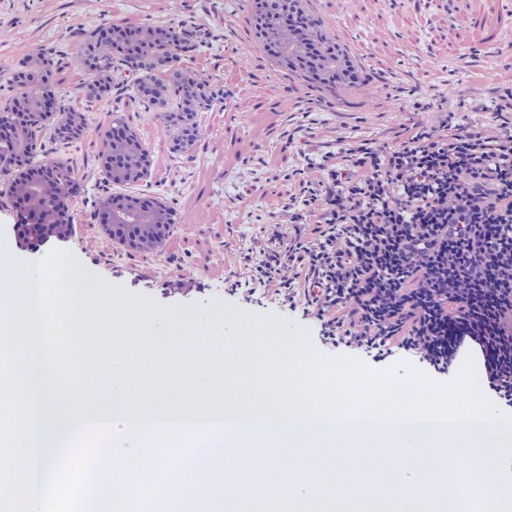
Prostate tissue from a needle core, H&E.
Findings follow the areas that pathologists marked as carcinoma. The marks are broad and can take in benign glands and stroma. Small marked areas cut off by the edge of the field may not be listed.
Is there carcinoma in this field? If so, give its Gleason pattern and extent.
Yes: adenocarcinoma of the prostate, Gleason pattern 3.
Pattern 3 in about 40% of the tissue.